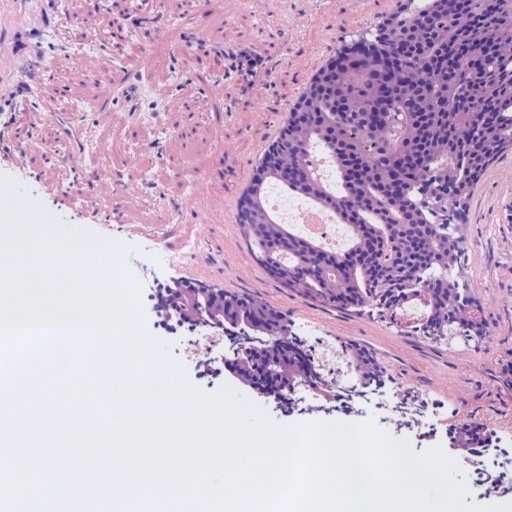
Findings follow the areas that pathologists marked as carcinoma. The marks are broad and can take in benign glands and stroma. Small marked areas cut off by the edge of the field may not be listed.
Prostate tissue from a needle core, H&E.
Adenocarcinoma of the prostate, Gleason pattern 4 in about 55% of the tissue.
Cribriform glands are present.